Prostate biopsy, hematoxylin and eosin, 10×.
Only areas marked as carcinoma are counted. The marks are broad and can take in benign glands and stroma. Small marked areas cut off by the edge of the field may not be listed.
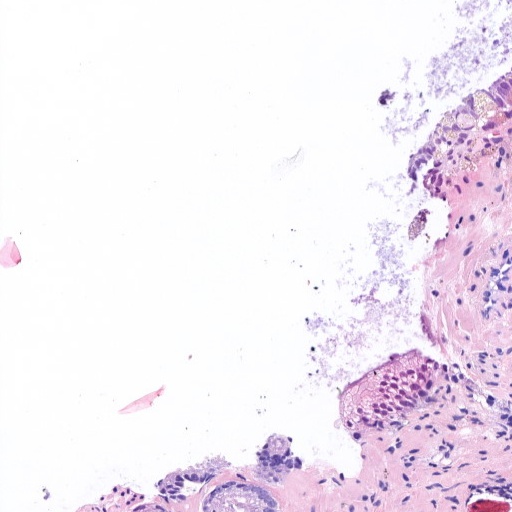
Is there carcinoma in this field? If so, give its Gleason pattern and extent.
Yes: prostatic adenocarcinoma, Gleason pattern 3.
Pattern 3 in under 5% of the tissue.